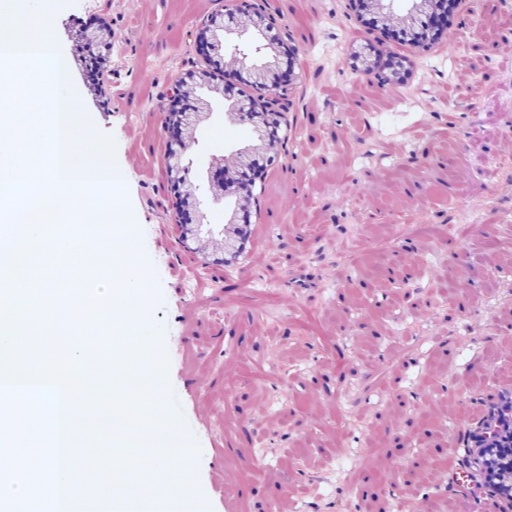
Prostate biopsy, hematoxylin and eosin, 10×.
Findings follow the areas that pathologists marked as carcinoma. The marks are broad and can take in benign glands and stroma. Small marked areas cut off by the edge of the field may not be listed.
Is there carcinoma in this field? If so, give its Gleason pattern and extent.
Benign prostatic tissue; no carcinoma.